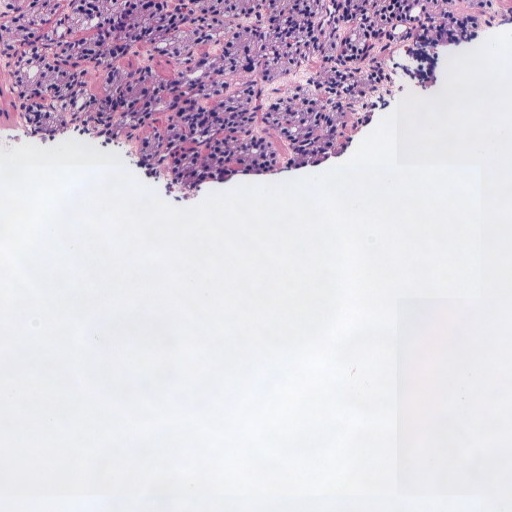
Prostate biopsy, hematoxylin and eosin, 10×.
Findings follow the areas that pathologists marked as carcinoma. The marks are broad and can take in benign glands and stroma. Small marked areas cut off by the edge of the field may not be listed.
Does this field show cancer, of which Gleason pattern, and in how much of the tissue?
Yes: adenocarcinoma of the prostate, Gleason pattern 4.
Pattern 4 in nearly all of the tissue.